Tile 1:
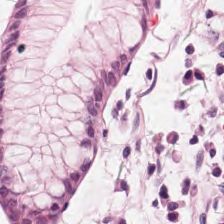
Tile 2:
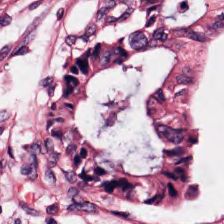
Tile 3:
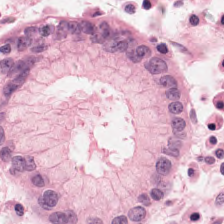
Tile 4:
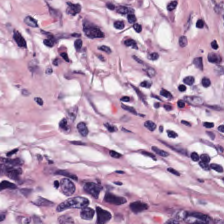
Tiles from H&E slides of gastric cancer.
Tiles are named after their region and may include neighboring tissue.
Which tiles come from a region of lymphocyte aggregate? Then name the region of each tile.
None of them.
Tile 1: normal gastric mucosa.
Tile 2: tumor epithelium.
Tile 3: normal gastric mucosa.
Tile 4: stroma.